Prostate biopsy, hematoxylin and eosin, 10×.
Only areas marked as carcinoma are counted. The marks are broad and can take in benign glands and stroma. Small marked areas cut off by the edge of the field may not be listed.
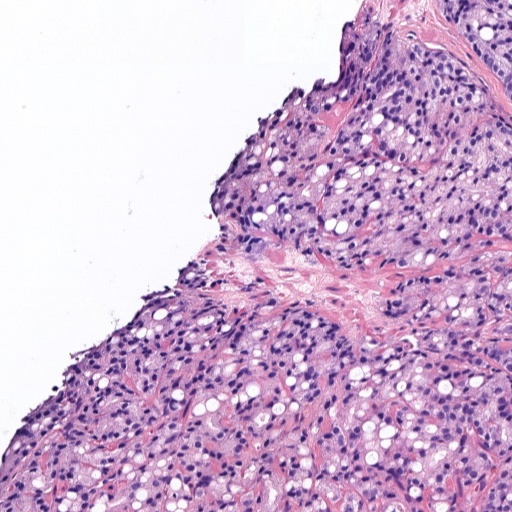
Diagnosis: prostatic adenocarcinoma
Gleason pattern 4: nearly all of the tissue
No cribriform glands.